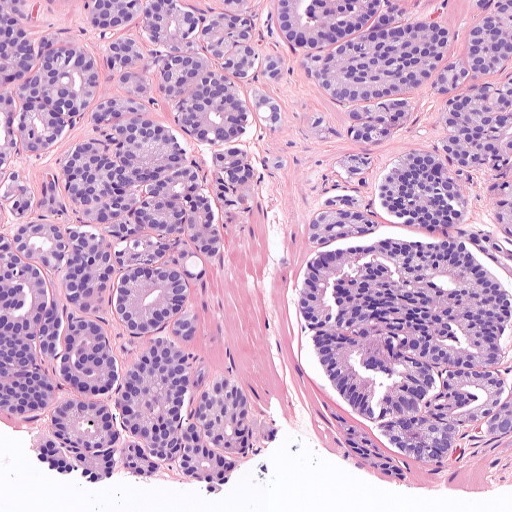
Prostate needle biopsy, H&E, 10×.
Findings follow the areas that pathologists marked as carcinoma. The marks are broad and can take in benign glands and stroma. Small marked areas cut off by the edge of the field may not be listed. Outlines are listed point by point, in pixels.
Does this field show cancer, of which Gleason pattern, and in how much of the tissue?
Yes: prostatic adenocarcinoma, Gleason patterns 4 and 3.
Pattern 4 in about 55% and pattern 3 in under 5% of the tissue.
Cribriform glands are present.
Pattern 4:
258,0 86,4 85,25 91,33 120,35 105,55 107,73 117,74 123,99 101,101 87,112 86,123 95,137 72,146 58,172 76,217 68,228 63,287 66,304 80,315 109,318 108,287 122,265 142,260 179,265 195,251 212,269 224,268 226,247 211,190 184,160 173,135 141,106 181,99 215,66 240,83 255,81 261,69
275,0 279,45 350,136 294,301 326,394 410,467 506,445 511,0
Pattern 3:
17,228 13,236 16,253 26,261 40,261 50,272 60,271 66,254 60,227 35,220
51,412 49,424 53,431 89,450 103,450 118,441 112,414 103,405 67,400
135,264 119,275 116,314 133,333 152,333 183,311 190,294 187,282 177,271 167,266